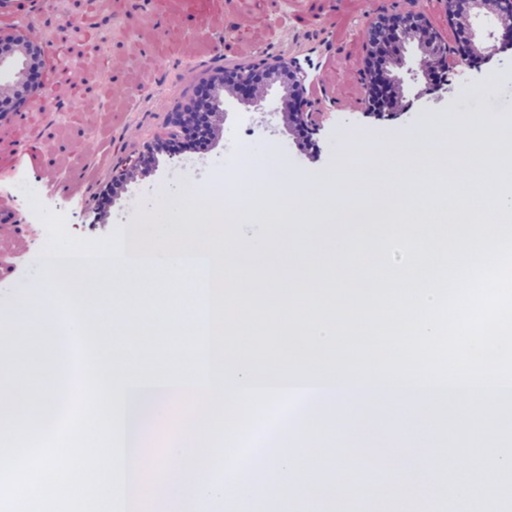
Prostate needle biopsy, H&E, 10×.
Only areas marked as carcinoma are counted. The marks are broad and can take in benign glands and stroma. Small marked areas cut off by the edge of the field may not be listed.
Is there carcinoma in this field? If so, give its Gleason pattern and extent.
Benign prostatic tissue; no carcinoma.